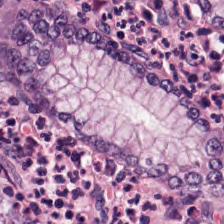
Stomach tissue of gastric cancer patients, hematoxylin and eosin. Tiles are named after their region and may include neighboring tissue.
Tissue class: normal gastric mucosa.